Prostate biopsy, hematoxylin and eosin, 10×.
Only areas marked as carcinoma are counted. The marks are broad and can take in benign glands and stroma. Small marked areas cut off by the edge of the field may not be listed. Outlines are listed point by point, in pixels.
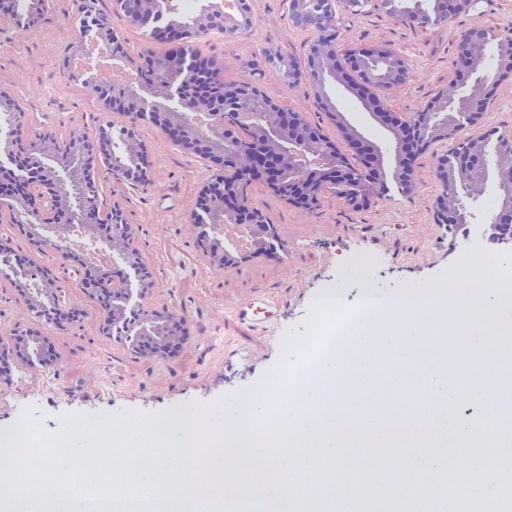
Adenocarcinoma of the prostate, Gleason pattern 3 in nearly all of the tissue.
Pattern 3:
0,0 3,422 224,378 302,254 419,276 461,225 511,246 511,0